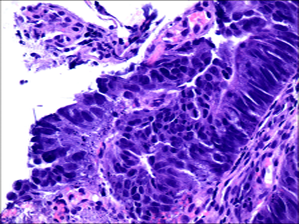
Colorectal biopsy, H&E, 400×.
Impression: adenocarcinoma.